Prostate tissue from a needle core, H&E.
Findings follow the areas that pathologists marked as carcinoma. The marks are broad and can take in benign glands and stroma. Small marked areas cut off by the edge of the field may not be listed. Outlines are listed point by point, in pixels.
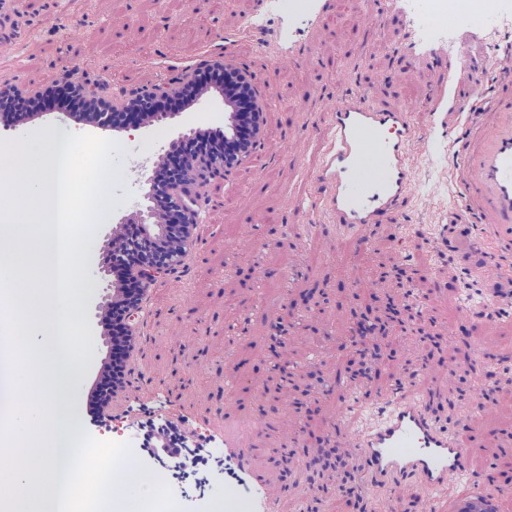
Benign prostatic tissue; no carcinoma.